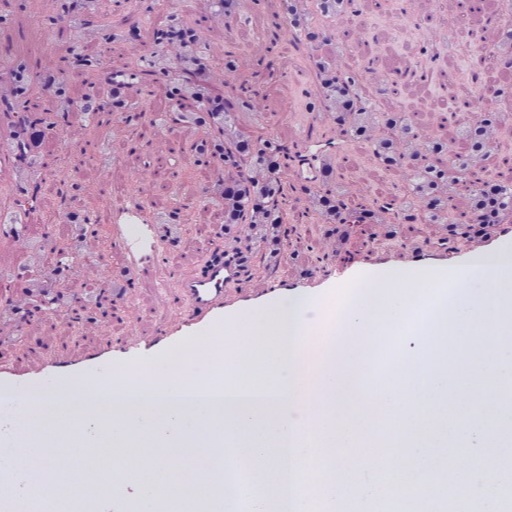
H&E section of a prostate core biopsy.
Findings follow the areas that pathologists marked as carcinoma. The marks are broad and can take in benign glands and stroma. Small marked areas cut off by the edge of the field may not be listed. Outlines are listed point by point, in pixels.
Diagnosis: prostatic adenocarcinoma
Gleason pattern 5: about 85% of the tissue
Pattern 5:
(0, 0) (0, 361) (39, 320) (130, 303) (115, 212) (187, 240) (118, 171) (112, 114) (185, 157) (216, 217) (190, 276) (236, 294) (511, 222) (511, 0)